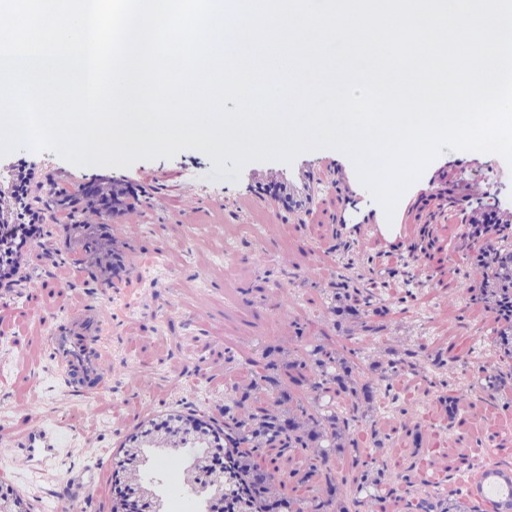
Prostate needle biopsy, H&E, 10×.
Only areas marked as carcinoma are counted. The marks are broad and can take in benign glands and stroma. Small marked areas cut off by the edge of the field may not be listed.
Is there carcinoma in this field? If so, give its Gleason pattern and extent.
Yes: prostatic adenocarcinoma, Gleason pattern 4.
Pattern 4 in about 30% of the tissue.
No cribriform glands.